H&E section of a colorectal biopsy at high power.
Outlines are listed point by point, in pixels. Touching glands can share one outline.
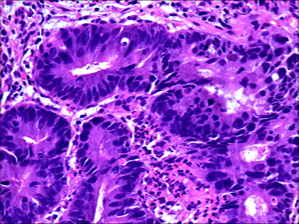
The findings are those of adenocarcinoma.
Tumor epithelium:
58,114 20,107 0,119 0,223 30,223 55,203 53,195 65,183 60,155 70,138 69,125
62,29 66,49 44,54 38,85 80,104 116,85 150,93 167,87 152,110 173,121 171,132 205,142 207,179 230,191 223,208 238,209 227,223 285,223 292,197 287,188 298,181 298,54 285,37 236,46 228,55 216,38 198,33 173,42 162,31
93,118 83,125 76,153 88,179 72,200 70,219 60,223 151,223 139,208 128,208 133,202 128,194 144,169 128,155 126,130